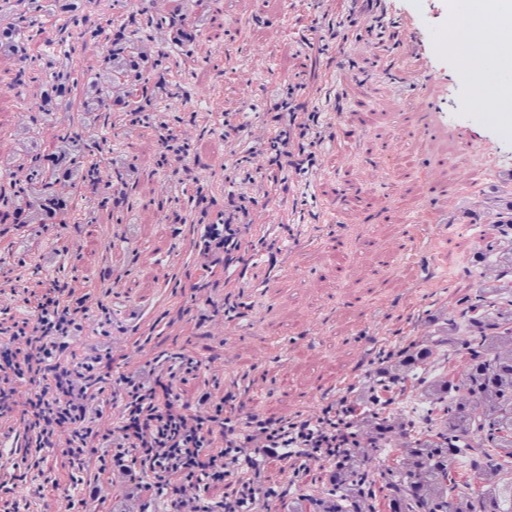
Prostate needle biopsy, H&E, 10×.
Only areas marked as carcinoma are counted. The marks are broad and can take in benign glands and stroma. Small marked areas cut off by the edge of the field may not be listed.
Adenocarcinoma of the prostate, Gleason pattern 5 in nearly all of the tissue.